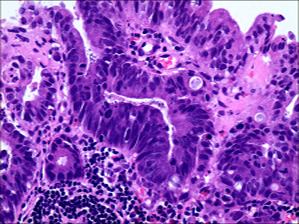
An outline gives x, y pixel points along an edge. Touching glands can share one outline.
H&E section of a colorectal biopsy at high power.
Diagnosis: colorectal adenocarcinoma.
Tumor:
(28, 61) (19, 69) (20, 76) (14, 83) (8, 84) (0, 80) (0, 92) (4, 96) (6, 105) (15, 115) (27, 121) (42, 120) (46, 115) (46, 107) (52, 105) (55, 95) (55, 81) (50, 73) (50, 68) (43, 69) (39, 95) (30, 101) (23, 102) (21, 99) (25, 87) (30, 82) (33, 74) (32, 64)
(4, 122) (0, 141) (11, 147) (11, 164) (0, 176) (0, 223) (12, 223) (13, 212) (22, 203) (25, 187) (36, 172) (31, 140)
(32, 211) (34, 223) (48, 223) (50, 206) (55, 202) (62, 207) (63, 214) (69, 218) (85, 213) (87, 219) (97, 223) (120, 223) (112, 210) (104, 206) (103, 199) (98, 199) (92, 195) (78, 195) (71, 200) (67, 200) (65, 196) (61, 196) (57, 191) (46, 190)
(54, 139) (51, 151) (45, 159) (48, 181) (55, 183) (60, 180) (77, 181) (82, 178) (83, 165) (76, 146) (70, 146) (59, 138)
(46, 9) (66, 46) (70, 122) (121, 153) (150, 200) (175, 209) (195, 199) (203, 185) (214, 133) (208, 104) (218, 88) (202, 72) (170, 76) (139, 66) (127, 53) (124, 16) (144, 10) (156, 24) (174, 16) (176, 35) (205, 49) (218, 69) (235, 71) (249, 53) (271, 48) (281, 64) (271, 81) (278, 95) (272, 118) (265, 123) (248, 117) (225, 136) (217, 157) (226, 188) (213, 189) (206, 202) (238, 223) (283, 223) (277, 206) (298, 207) (298, 99) (291, 114) (285, 108) (298, 93) (298, 41) (290, 31) (272, 37) (280, 14) (260, 14) (242, 32) (225, 9) (210, 9) (211, 0) (78, 0) (98, 56) (87, 69) (71, 14) (63, 4)
(160, 34) (149, 28) (145, 28) (143, 30) (144, 34) (141, 36) (140, 41) (134, 47) (134, 49) (138, 52) (139, 55) (150, 55) (154, 53) (159, 47) (161, 38)